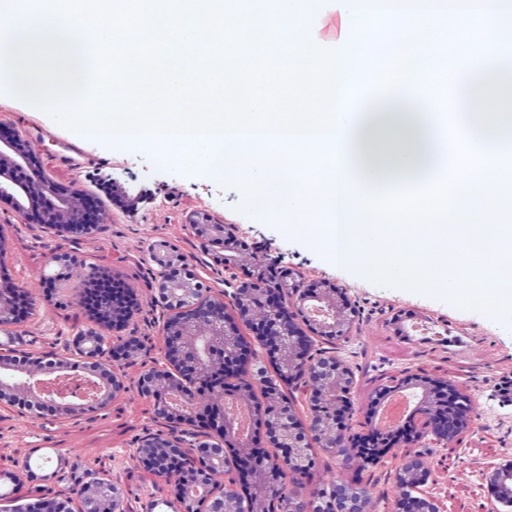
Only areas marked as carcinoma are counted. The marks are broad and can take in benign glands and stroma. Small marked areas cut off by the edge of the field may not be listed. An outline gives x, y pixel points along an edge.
H&E section of a prostate core biopsy.
Prostatic adenocarcinoma, Gleason pattern 3 in about 50% of the tissue.
Pattern 3:
95,331 0,332 0,498 29,495 68,471 70,455 60,449 72,429 120,401 128,380 110,374
86,500 95,511 244,511 245,495 248,511 275,511 290,491 360,478 399,447 432,437 413,439 380,462 413,432 430,429 442,445 456,443 475,416 436,379 415,377 375,394 362,386 361,325 344,282 276,264 214,300 200,256 174,240 144,263 168,357 152,363 139,391 152,417 216,429 244,487 222,451 208,450 173,490 127,490 109,479
511,459 495,464 491,471 493,475 468,500 453,494 452,507 449,500 433,488 414,486 399,494 395,511 511,511